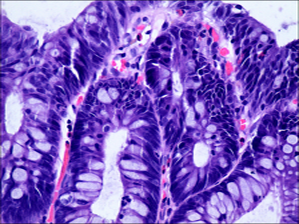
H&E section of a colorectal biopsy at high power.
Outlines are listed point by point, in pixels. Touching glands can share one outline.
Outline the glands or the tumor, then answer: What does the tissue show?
Epithelium:
(161, 0) (94, 0) (39, 48) (33, 29) (0, 16) (0, 223) (44, 223) (60, 119) (131, 16)
(132, 78) (88, 88) (54, 205) (56, 223) (155, 223) (158, 128) (150, 99)
(171, 0) (178, 16) (162, 26) (146, 63) (171, 160) (170, 223) (232, 223) (270, 191) (280, 199) (280, 223) (298, 223) (298, 109) (287, 106) (298, 96) (298, 40) (279, 47) (244, 8) (214, 0) (238, 56) (241, 98) (258, 116) (241, 154) (223, 102) (225, 60) (194, 15) (207, 0)
High-grade dysplasia (intraepithelial neoplasia).